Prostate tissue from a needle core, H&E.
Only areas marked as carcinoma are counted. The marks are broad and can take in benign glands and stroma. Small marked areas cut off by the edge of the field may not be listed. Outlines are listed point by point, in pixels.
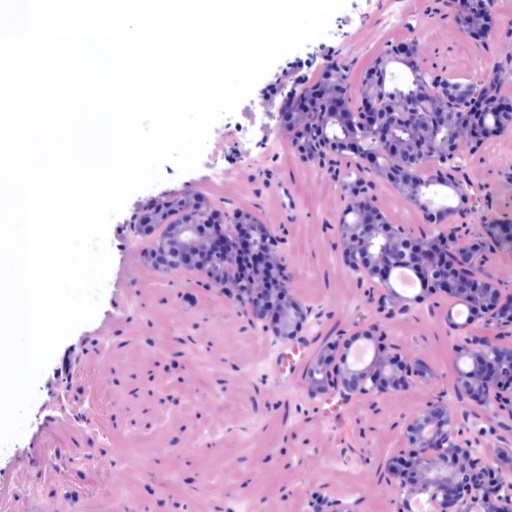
Diagnosis: prostatic adenocarcinoma
Gleason pattern 4: about 55% of the tissue
Pattern 4:
440,0 455,25 439,39 400,40 362,71 315,62 287,108 286,140 349,189 336,251 368,290 362,313 303,287 285,227 219,192 156,192 124,222 149,268 231,295 300,351 314,413 374,399 398,418 388,511 511,511 511,223 468,171 511,125 511,0